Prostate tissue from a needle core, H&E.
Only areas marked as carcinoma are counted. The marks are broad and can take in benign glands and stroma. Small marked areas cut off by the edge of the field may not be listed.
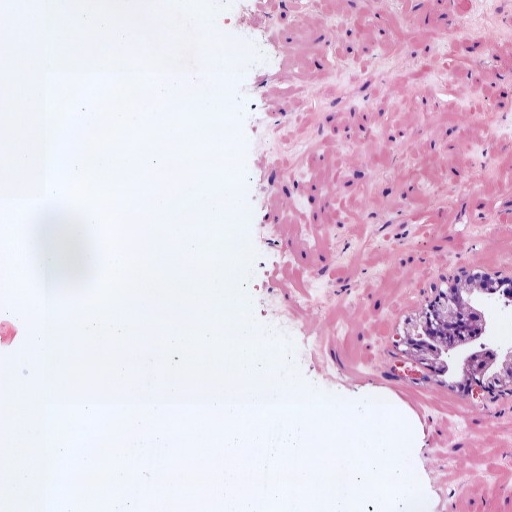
Benign prostatic tissue; no carcinoma.